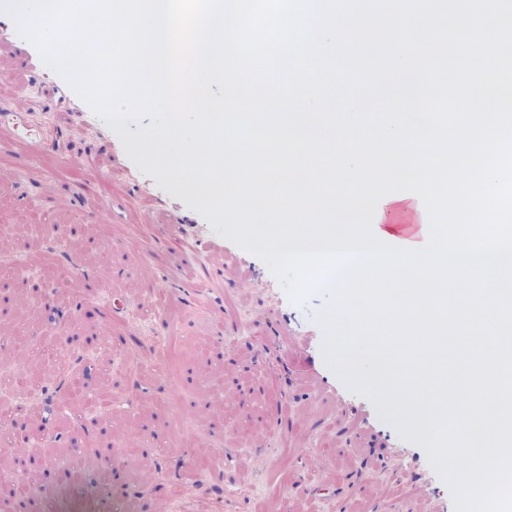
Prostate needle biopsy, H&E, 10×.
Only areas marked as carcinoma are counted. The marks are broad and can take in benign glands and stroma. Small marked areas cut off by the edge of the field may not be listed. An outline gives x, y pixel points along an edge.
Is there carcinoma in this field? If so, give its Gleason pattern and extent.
No carcinoma. Benign prostate.